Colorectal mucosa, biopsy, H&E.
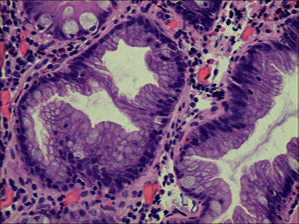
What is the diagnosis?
Serrated adenoma.